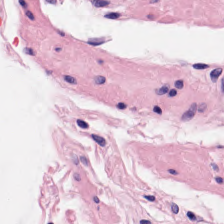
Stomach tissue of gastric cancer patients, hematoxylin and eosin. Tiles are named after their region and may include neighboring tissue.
Tissue type: smooth muscle.
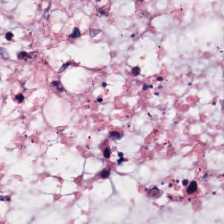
Tissue type: mucin.
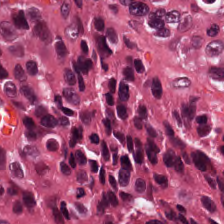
Tissue type: tumor epithelium.
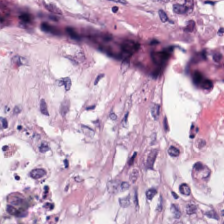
Tissue type: stroma.